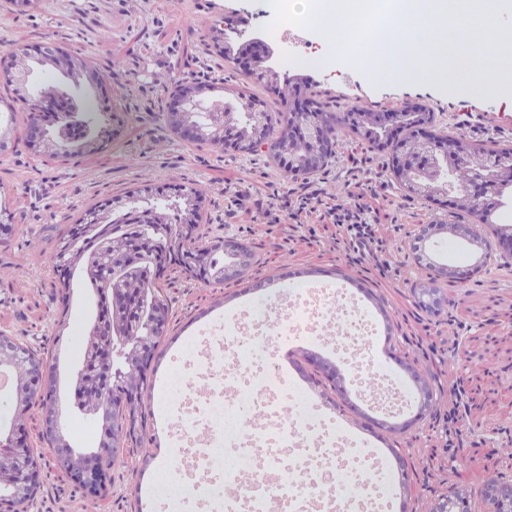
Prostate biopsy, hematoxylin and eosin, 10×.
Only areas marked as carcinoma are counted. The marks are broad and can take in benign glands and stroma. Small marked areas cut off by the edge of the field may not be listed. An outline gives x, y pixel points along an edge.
Diagnosis: prostatic adenocarcinoma
Gleason pattern 3: about 35% of the tissue
Gleason pattern 4: about 20% of the tissue
Pattern 3:
(1, 0) (9, 17) (4, 84) (27, 120) (29, 145) (12, 166) (0, 172) (0, 237) (13, 217) (9, 182) (33, 161) (67, 169) (79, 166) (107, 149) (129, 124) (150, 126) (192, 156) (220, 160) (252, 149) (277, 126) (278, 113) (270, 101) (228, 78) (187, 84) (152, 116) (129, 115) (118, 109) (103, 76) (81, 52) (29, 31) (42, 0)
(489, 241) (439, 215) (408, 236) (419, 275) (405, 292) (431, 321) (408, 321) (361, 275) (317, 264) (273, 270) (204, 306) (156, 365) (152, 436) (125, 511) (148, 511) (144, 484) (164, 440) (176, 441) (172, 470) (190, 482) (179, 502) (193, 511) (511, 511) (504, 473) (482, 477) (468, 496) (404, 492) (407, 440) (434, 423) (438, 399) (402, 355) (401, 336) (420, 321) (439, 323) (451, 291) (487, 273)
Pattern 4:
(202, 184) (139, 181) (89, 203) (48, 252) (59, 313) (44, 330) (0, 326) (0, 393) (13, 393) (0, 433) (0, 511) (42, 490) (41, 447) (94, 501) (110, 498) (126, 429) (126, 455) (140, 458) (138, 400) (170, 326) (162, 271) (179, 267) (204, 290) (227, 292) (244, 284) (258, 261) (238, 238) (202, 237) (212, 203)